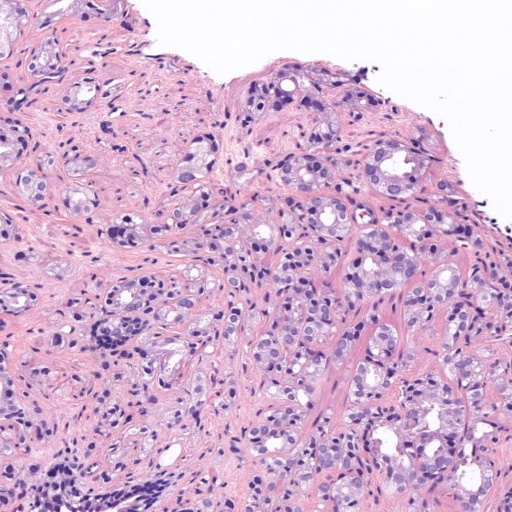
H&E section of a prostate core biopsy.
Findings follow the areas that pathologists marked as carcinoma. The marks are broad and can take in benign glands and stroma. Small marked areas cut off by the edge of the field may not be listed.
Prostatic adenocarcinoma, Gleason pattern 4 in about 75% and pattern 3 in about 5% of the tissue.